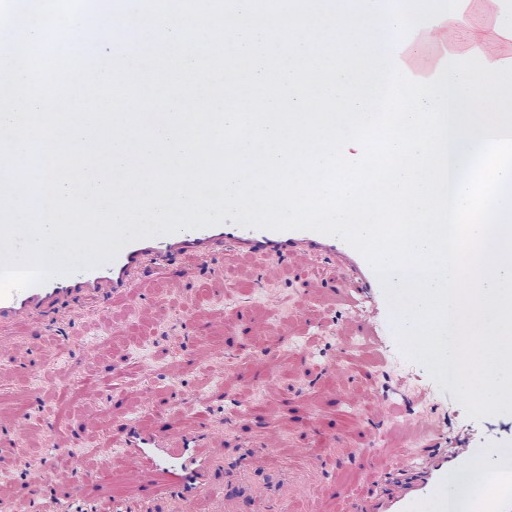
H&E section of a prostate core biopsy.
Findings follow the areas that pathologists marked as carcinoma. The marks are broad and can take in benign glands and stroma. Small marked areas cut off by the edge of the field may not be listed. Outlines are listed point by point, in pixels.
Benign prostatic tissue; no carcinoma.